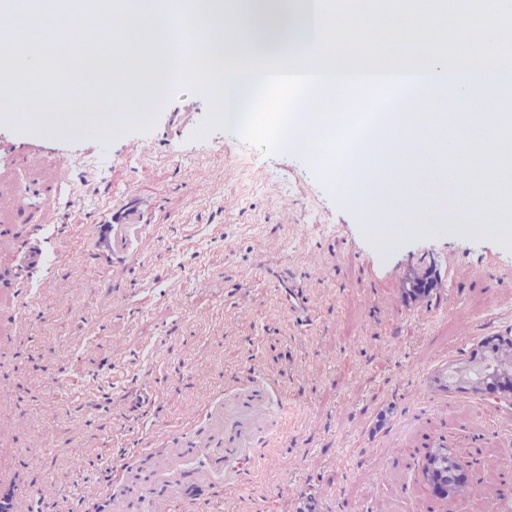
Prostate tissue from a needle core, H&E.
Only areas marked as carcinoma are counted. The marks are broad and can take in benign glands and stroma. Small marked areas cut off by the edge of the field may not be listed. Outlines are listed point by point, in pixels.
Adenocarcinoma of the prostate, Gleason pattern 3 in about 5% of the tissue.
Pattern 3:
471,464 456,447 426,447 391,482 372,511 456,511 473,485
511,322 454,344 435,360 423,388 433,398 451,402 511,400